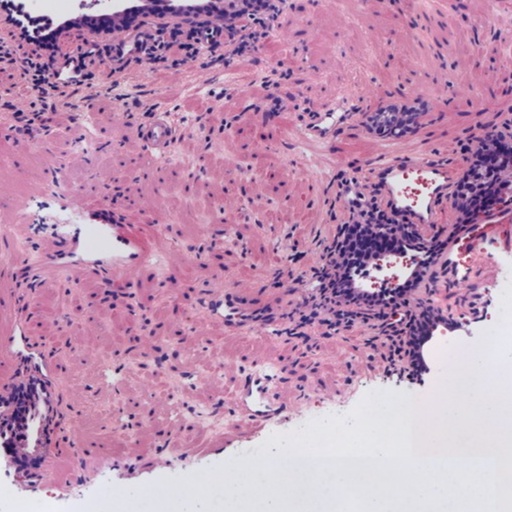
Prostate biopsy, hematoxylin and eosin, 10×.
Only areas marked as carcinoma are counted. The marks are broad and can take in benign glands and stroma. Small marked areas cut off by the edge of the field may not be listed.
No carcinoma. Benign prostate.